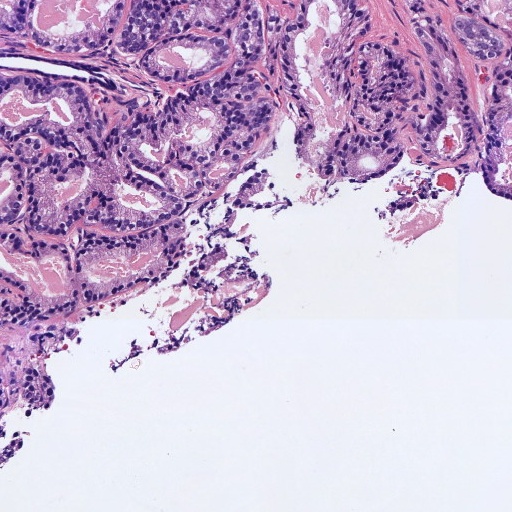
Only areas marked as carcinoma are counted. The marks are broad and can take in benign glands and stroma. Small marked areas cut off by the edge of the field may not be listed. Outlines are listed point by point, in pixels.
Prostate biopsy, hematoxylin and eosin, 10×.
Adenocarcinoma of the prostate, Gleason pattern 3 in nearly all of the tissue.
Pattern 3:
0,469 88,320 147,318 116,374 271,294 241,212 381,182 406,248 469,179 511,204 511,0 0,0